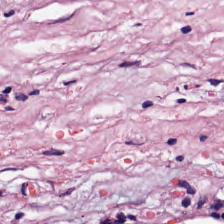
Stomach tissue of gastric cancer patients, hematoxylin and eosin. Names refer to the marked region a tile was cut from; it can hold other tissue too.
Tissue class: stroma.
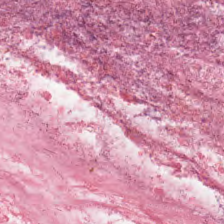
Tissue class: debris.
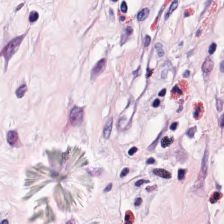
Tissue class: stroma.
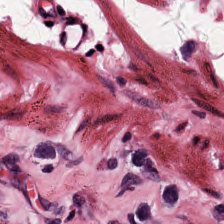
Tissue class: smooth muscle.